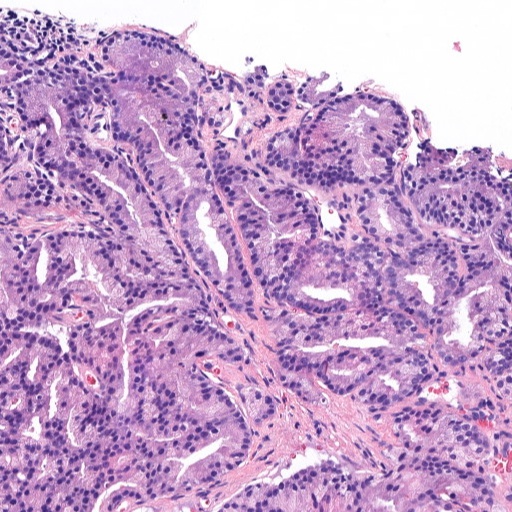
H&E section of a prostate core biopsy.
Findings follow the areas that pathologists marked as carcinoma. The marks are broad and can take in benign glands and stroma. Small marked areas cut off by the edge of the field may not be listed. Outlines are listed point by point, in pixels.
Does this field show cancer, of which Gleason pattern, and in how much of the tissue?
Yes: adenocarcinoma of the prostate, Gleason pattern 4.
Pattern 4 in nearly all of the tissue.
Pattern 4:
0,46 0,511 511,511 502,180 408,159 386,101 231,151 218,78 149,32 43,67